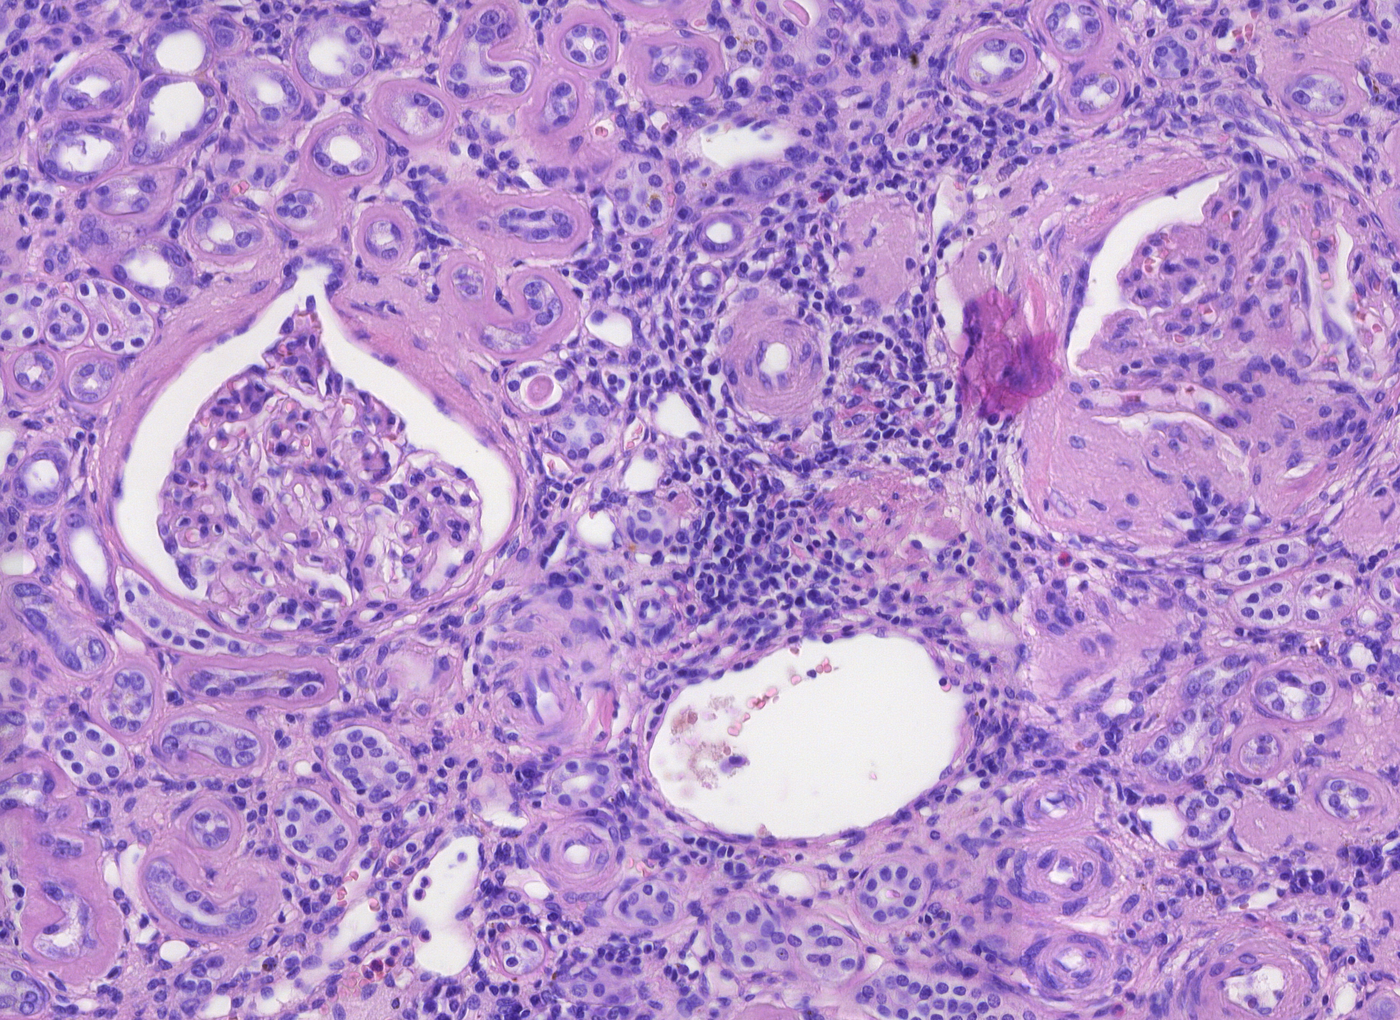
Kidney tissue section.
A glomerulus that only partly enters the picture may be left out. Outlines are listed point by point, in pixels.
Non-sclerosed glomerulus: (334, 241) (284, 255) (269, 286) (197, 317) (153, 351) (92, 463) (95, 513) (120, 560) (198, 619) (262, 644) (319, 644) (437, 619) (481, 592) (517, 550) (533, 495) (515, 441) (382, 339) (343, 294) (349, 255)
Non-sclerosed glomerulus: (1257, 140) (1110, 143) (988, 215) (960, 282) (998, 476) (1049, 528) (1186, 562) (1253, 546) (1319, 506) (1399, 415) (1398, 221) (1328, 161) (cut by the edge)
2 glomeruli, none sclerotic.